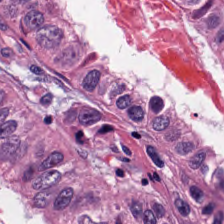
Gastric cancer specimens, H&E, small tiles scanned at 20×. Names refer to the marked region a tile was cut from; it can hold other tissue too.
Tissue class: tumor epithelium.
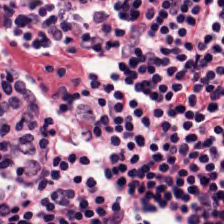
Tissue class: lymphocyte aggregate.
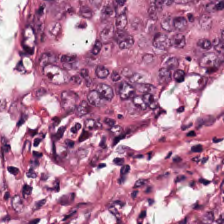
Tissue class: tumor epithelium.
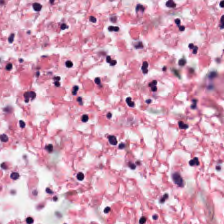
Tissue class: debris.
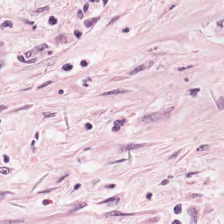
Tissue class: stroma.
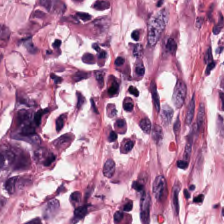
Tissue class: tumor epithelium.